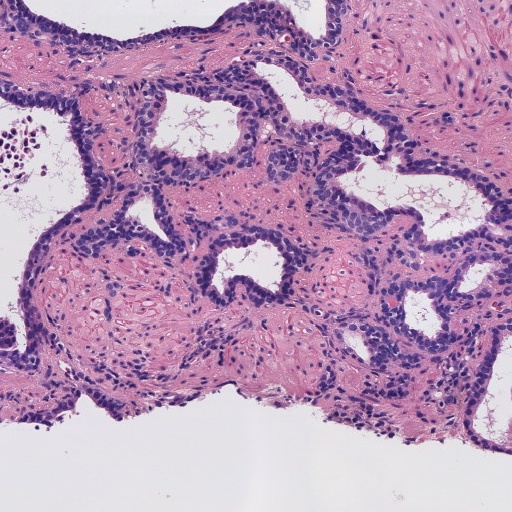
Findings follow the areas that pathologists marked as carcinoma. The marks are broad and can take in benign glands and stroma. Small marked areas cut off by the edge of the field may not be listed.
Prostate tissue from a needle core, H&E.
No carcinoma. Benign prostate.